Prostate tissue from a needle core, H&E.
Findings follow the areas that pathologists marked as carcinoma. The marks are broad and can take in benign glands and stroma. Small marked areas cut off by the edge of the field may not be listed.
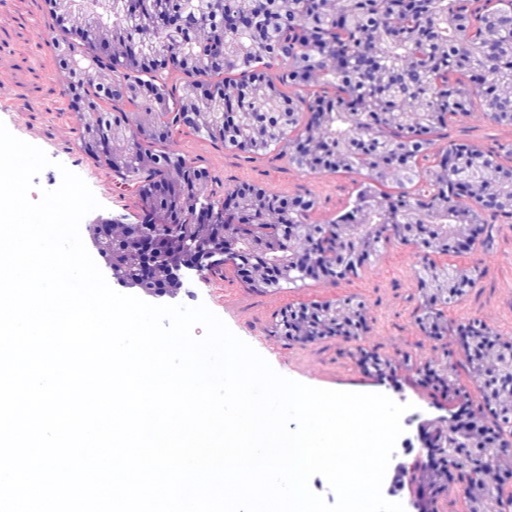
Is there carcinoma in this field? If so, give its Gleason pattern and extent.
Yes: adenocarcinoma, Gleason pattern 4.
Pattern 4 in about 60% of the tissue.